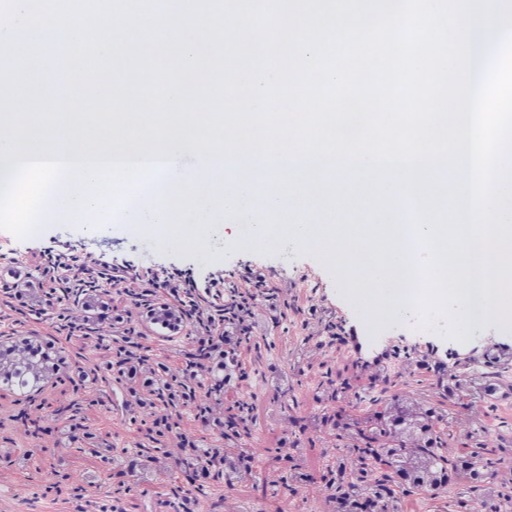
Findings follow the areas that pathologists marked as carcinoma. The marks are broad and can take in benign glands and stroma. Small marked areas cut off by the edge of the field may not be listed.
Prostate biopsy, hematoxylin and eosin, 10×.
Diagnosis: prostatic adenocarcinoma
Gleason pattern 5: about 80% of the tissue